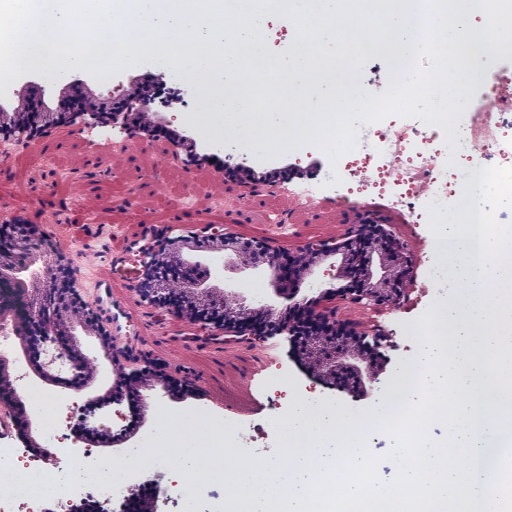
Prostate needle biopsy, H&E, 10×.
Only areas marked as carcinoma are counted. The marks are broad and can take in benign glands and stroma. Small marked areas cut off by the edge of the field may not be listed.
Benign prostatic tissue; no carcinoma.